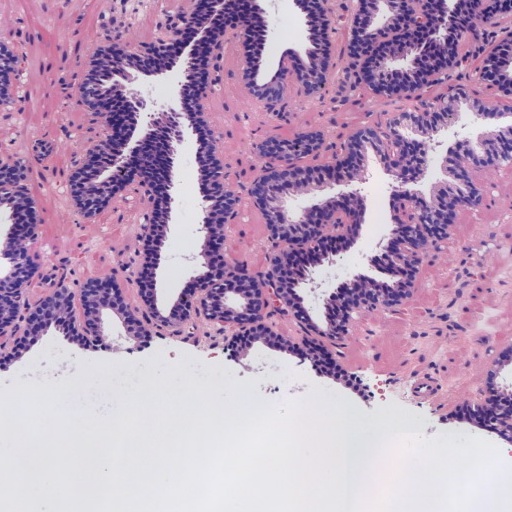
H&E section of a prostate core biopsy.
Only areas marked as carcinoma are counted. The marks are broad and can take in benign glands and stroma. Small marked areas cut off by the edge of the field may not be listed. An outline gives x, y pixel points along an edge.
Benign prostatic tissue; no carcinoma.